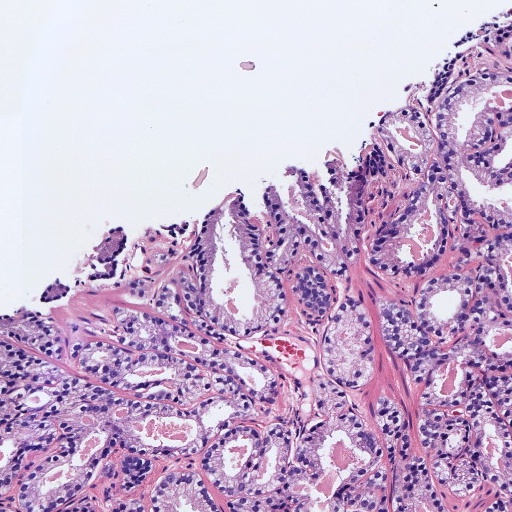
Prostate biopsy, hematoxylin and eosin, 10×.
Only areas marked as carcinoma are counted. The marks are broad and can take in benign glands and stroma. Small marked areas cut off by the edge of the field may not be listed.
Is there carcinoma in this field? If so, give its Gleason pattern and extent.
Yes: adenocarcinoma of the prostate, Gleason pattern 3.
Pattern 3 in nearly all of the tissue.